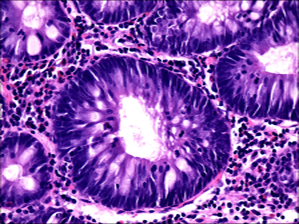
Endoscopic biopsy of the large bowel, hematoxylin and eosin.
Diagnosis: low-grade dysplasia (intraepithelial neoplasia).